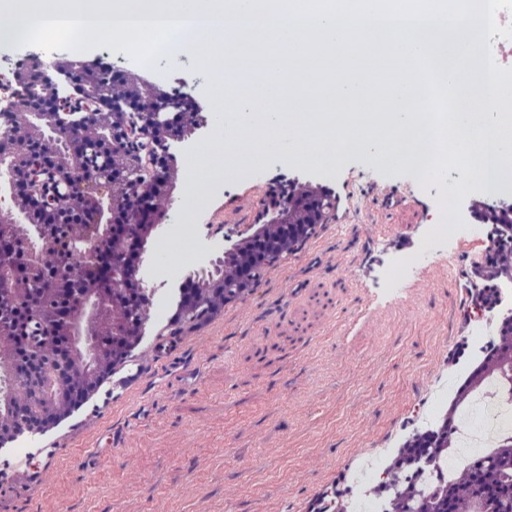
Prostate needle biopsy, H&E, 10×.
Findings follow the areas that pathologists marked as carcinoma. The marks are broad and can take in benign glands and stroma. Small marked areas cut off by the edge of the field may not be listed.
Diagnosis: adenocarcinoma
Gleason pattern 4: about 40% of the tissue
Cribriform glands are present.